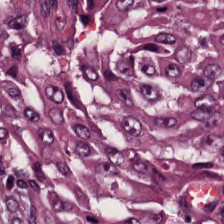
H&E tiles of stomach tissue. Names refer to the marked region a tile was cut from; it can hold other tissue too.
Region of tumor epithelium.
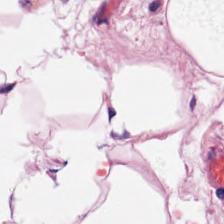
Region of adipose tissue.
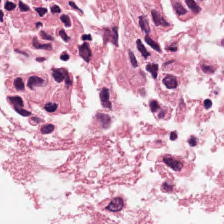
Region of debris.
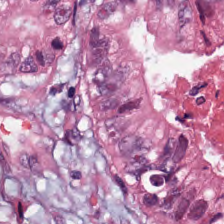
Region of tumor epithelium.
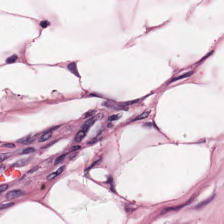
Region of adipose tissue.
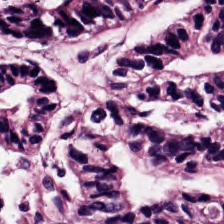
Region of tumor epithelium.
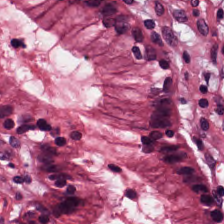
Region of normal gastric mucosa.
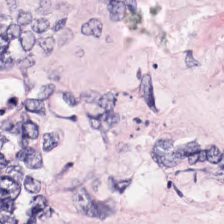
Region of tumor epithelium.